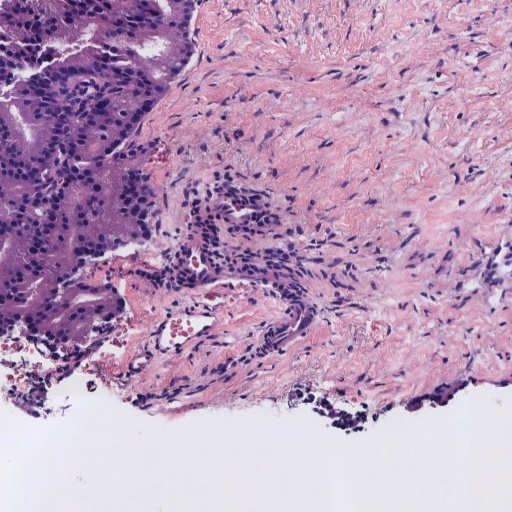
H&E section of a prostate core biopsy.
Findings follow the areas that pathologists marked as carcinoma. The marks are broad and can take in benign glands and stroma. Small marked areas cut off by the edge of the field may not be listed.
Adenocarcinoma, Gleason pattern 4 in about 25% of the tissue.
Cribriform glands are present.